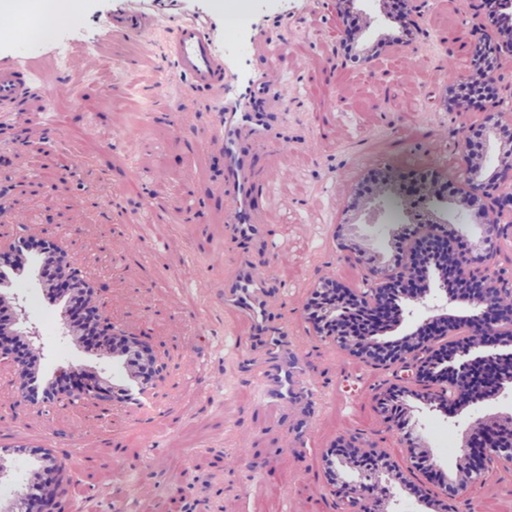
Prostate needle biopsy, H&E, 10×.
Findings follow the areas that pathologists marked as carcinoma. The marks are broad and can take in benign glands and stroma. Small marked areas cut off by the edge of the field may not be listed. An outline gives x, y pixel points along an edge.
Benign prostatic tissue; no carcinoma.